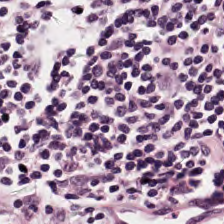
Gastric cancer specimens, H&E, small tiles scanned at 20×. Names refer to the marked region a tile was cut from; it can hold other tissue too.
Tissue type: lymphocyte aggregate.
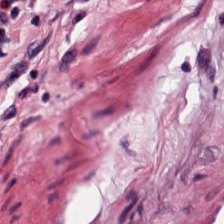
Tissue type: muscle.
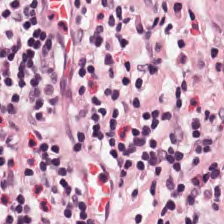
Tissue type: lymphocyte aggregate.
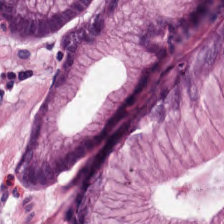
Tissue type: normal mucosa.